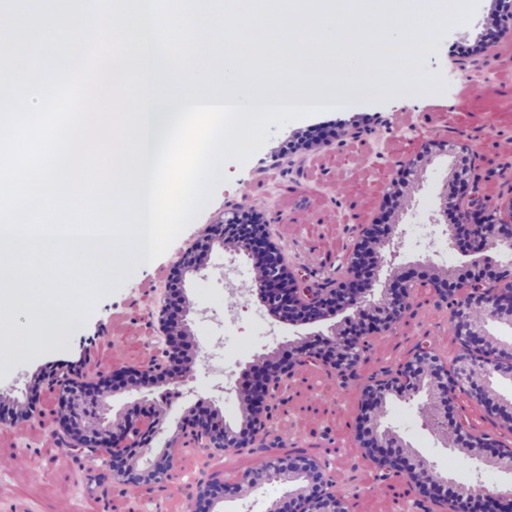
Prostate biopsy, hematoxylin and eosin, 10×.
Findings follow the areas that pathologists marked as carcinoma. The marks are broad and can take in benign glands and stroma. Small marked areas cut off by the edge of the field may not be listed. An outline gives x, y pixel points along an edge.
Benign prostatic tissue; no carcinoma.